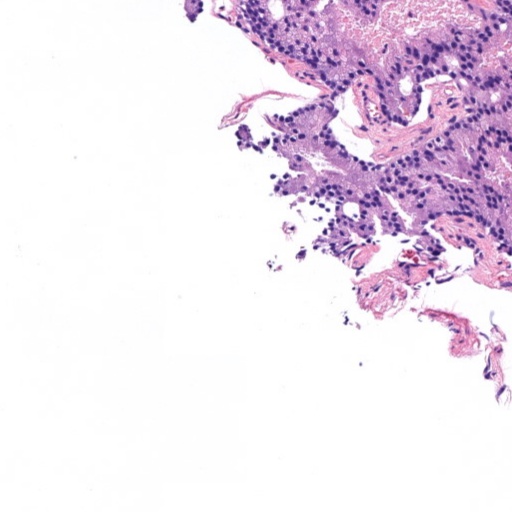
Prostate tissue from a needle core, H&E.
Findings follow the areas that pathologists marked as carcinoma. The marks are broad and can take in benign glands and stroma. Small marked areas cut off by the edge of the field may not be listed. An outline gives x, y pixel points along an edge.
Diagnosis: prostatic adenocarcinoma
Gleason pattern 4: about 65% of the tissue
Pattern 4:
230,0 327,94 329,153 384,231 421,242 471,219 511,257 511,0